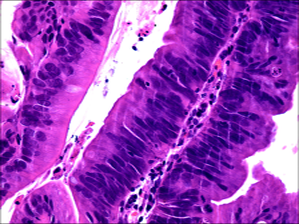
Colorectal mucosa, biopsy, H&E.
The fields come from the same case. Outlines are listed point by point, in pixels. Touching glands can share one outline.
Glands in the picture above:
120,0 23,0 9,45 26,92 16,111 0,105 0,203 59,163
72,212 60,187 49,182 25,196 17,197 10,223 72,223
246,0 178,0 163,45 135,73 67,176 79,223 117,223 119,202 184,127
298,0 257,0 261,22 243,27 226,66 218,108 162,179 147,223 298,223 298,191 286,193 269,174 234,201 211,201 241,186 245,159 269,142 272,116 291,107 298,82
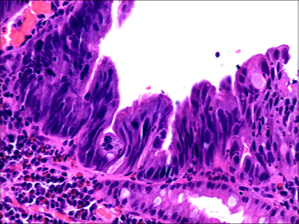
Glands in the picture above:
0,22 10,18 28,0 0,0
36,43 16,99 45,134 72,136 84,166 131,176 107,183 116,205 147,208 163,223 298,223 298,208 254,190 174,181 212,162 258,184 298,160 298,82 284,71 286,45 251,56 232,84 203,80 182,102 152,94 118,110 116,70 98,56 111,0 83,0 60,33
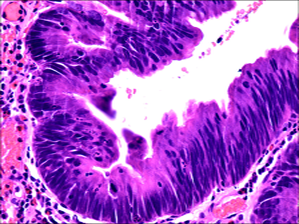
Glands in the picture above:
51,5 26,37 42,70 42,81 30,86 27,97 40,123 33,151 51,191 83,217 153,223 162,215 180,216 193,197 201,201 209,194 218,172 224,186 241,180 290,125 288,120 298,117 298,55 287,48 269,51 241,68 229,86 225,111 215,103 192,104 182,127 172,111 165,113 151,130 151,155 144,152 144,139 125,129 127,162 103,176 92,167 117,159 116,135 72,95 95,92 123,67 146,75 189,57 202,37 189,19 206,20 235,2 102,0 115,11 129,11 131,24 102,20 79,4
298,141 288,145 272,169 274,188 259,197 261,205 254,211 259,223 298,223
Impression: high-grade intraepithelial neoplasia.